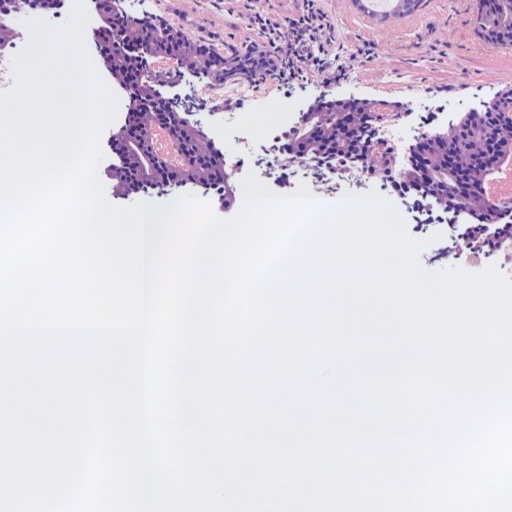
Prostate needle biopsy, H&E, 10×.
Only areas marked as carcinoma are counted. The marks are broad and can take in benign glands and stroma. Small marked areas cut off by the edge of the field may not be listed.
Adenocarcinoma of the prostate, Gleason pattern 4 in about 65% of the tissue.